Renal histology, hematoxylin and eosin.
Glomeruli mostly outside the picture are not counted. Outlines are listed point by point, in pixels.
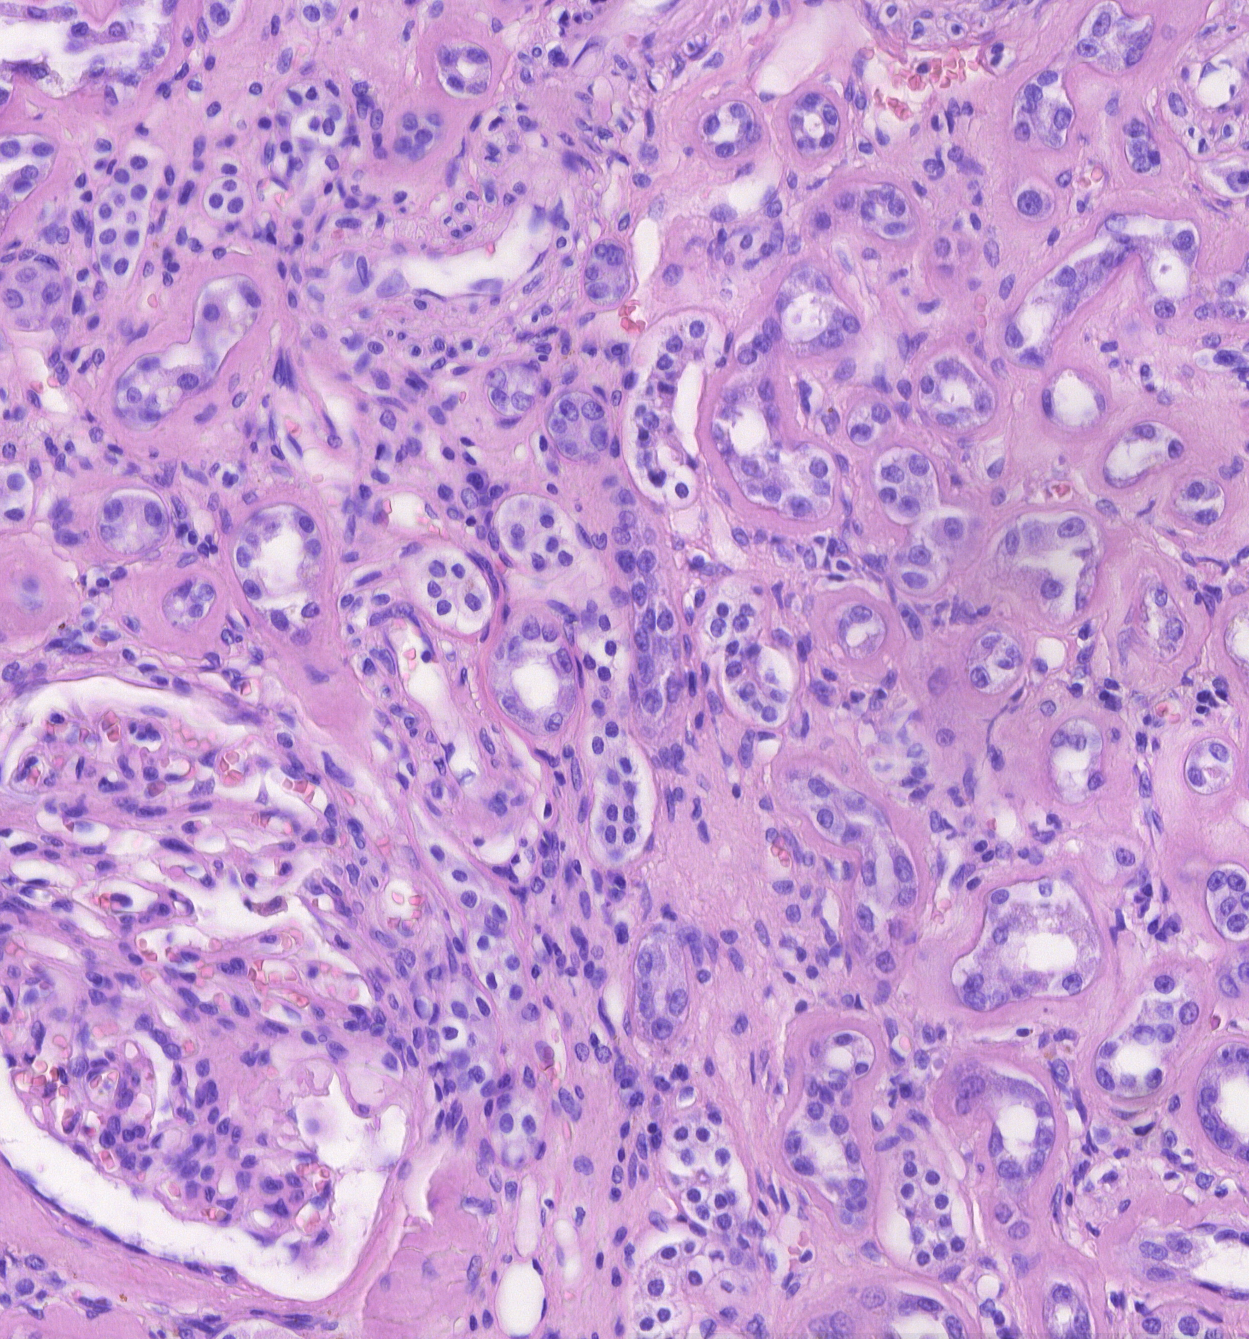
Non-sclerosed glomerulus: 78,647 0,700 0,1139 79,1228 319,1299 393,1263 458,1027 413,866 310,735 162,661 (cut by the edge)
One non-sclerosed glomerulus.